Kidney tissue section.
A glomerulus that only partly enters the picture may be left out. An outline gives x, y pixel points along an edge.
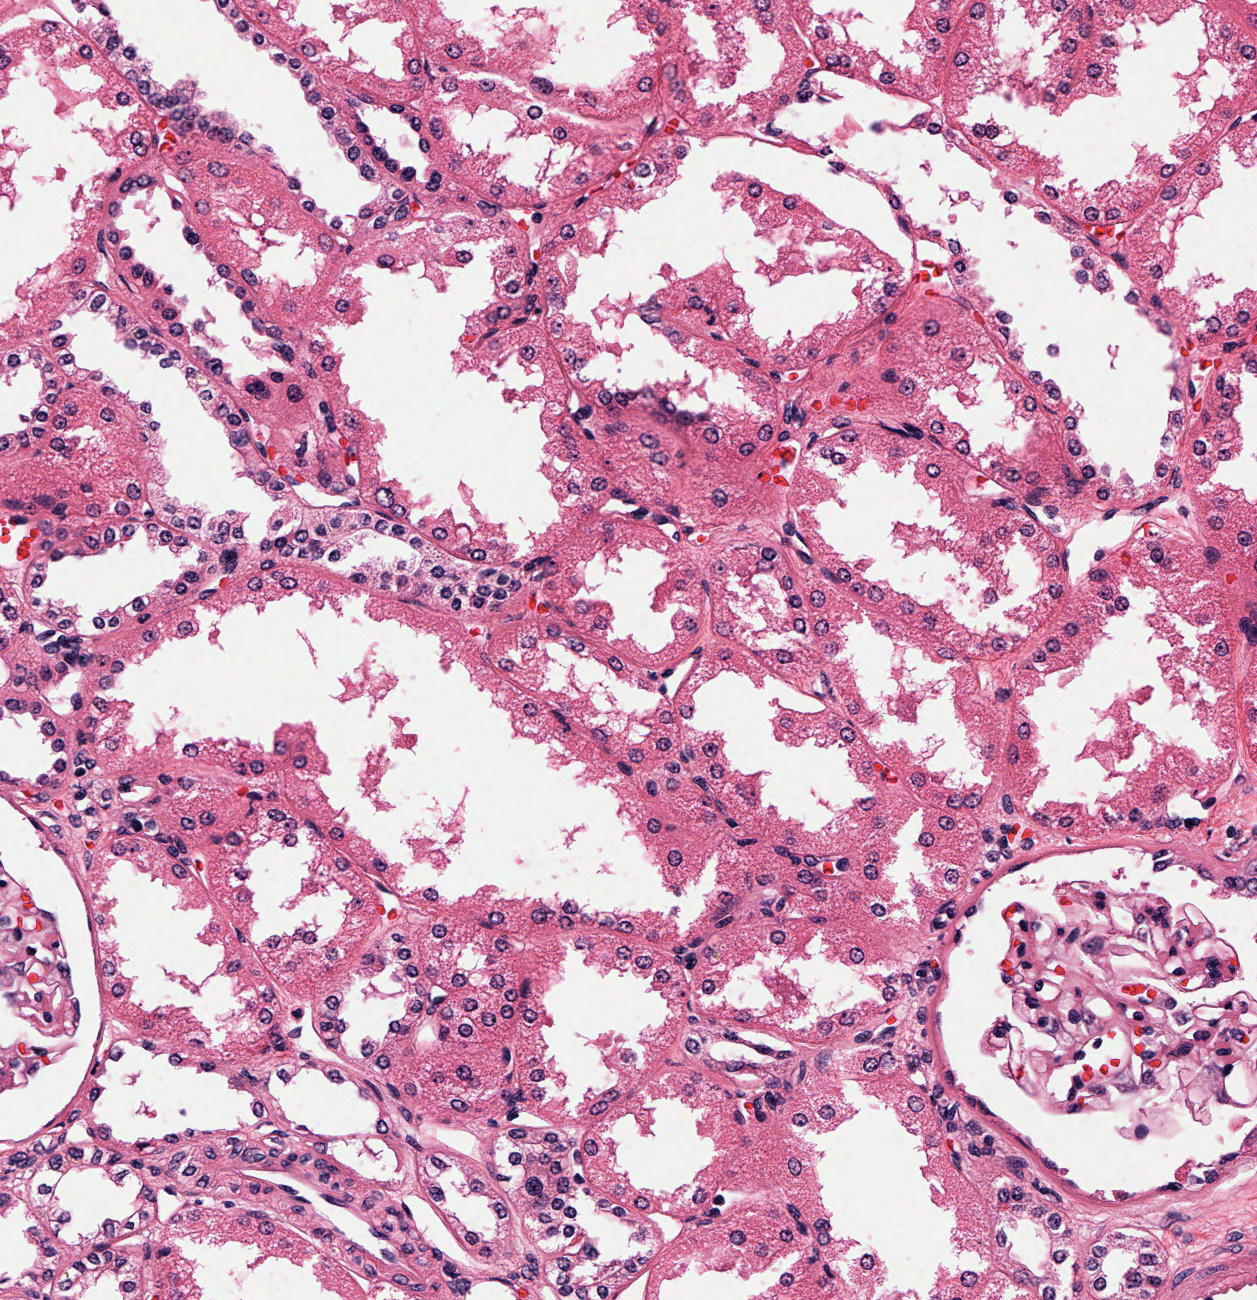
One normal glomerulus.
Normal:
- (1216, 843) (1032, 845) (976, 892) (944, 956) (934, 1027) (950, 1095) (1059, 1189) (1131, 1209) (1198, 1197) (1256, 1162) (1256, 874) (cut by the edge)